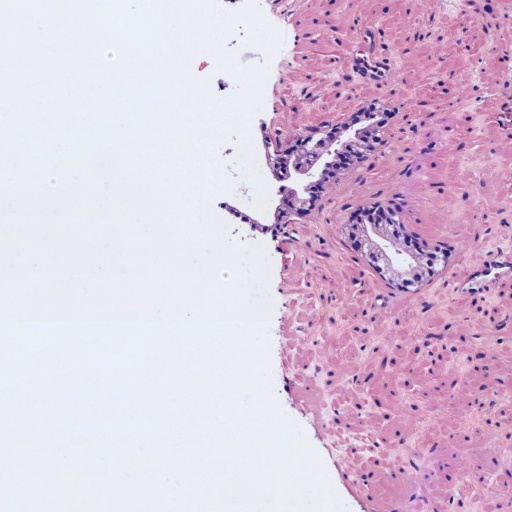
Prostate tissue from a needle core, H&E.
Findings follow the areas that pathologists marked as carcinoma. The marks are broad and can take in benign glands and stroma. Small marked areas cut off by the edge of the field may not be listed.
Benign prostatic tissue; no carcinoma.